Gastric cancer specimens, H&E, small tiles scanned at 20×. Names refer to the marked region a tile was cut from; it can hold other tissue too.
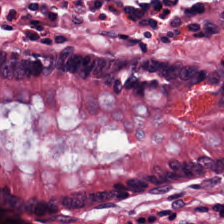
Region of normal mucosa.
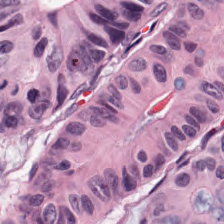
Region of tumor epithelium.
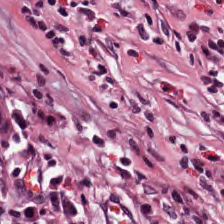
Region of stroma.
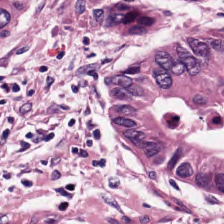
Region of tumor epithelium.
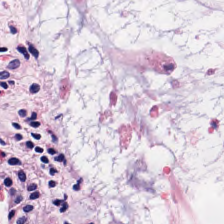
Region of mucus.
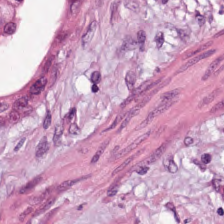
Region of stroma.